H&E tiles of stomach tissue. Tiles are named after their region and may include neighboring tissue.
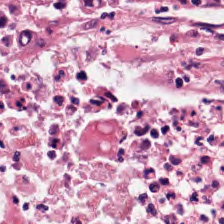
Region of debris.
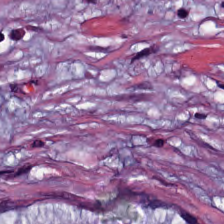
Region of mucus.
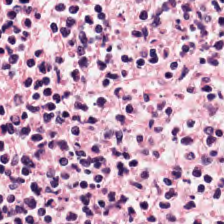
Region of lymphocyte aggregate.
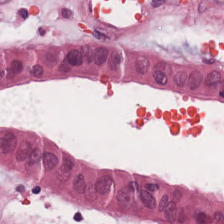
Region of tumor epithelium.